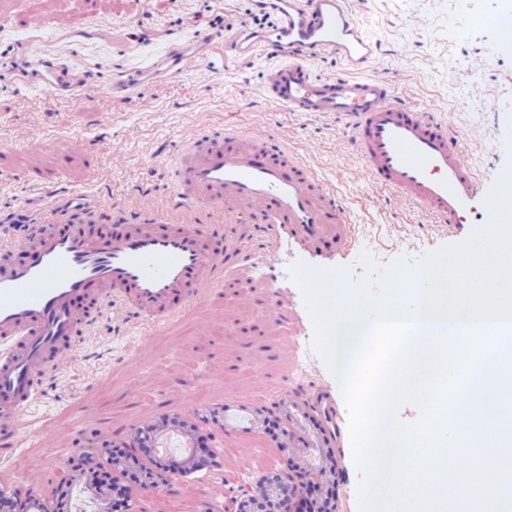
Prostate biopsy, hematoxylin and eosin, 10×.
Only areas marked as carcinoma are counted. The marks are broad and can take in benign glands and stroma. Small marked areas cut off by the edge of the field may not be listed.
Diagnosis: prostatic adenocarcinoma
Gleason pattern 4: about 15% of the tissue
No cribriform glands.